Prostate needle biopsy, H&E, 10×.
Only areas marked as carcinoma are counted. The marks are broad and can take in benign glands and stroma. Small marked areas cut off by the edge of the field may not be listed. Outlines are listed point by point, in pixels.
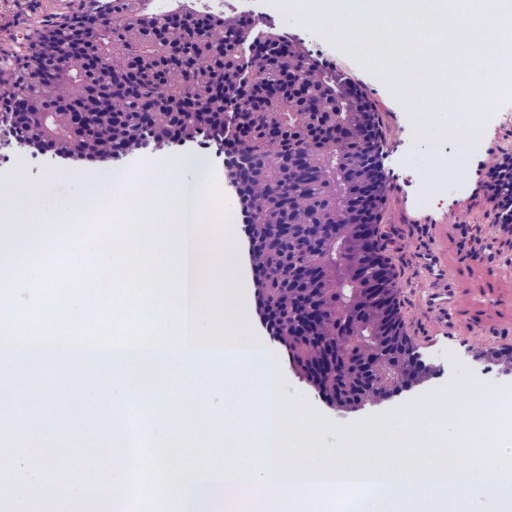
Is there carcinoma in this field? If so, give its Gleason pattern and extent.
Yes: adenocarcinoma of the prostate, Gleason pattern 4.
Pattern 4 in about 70% of the tissue.
There is a cribriform component.
Pattern 4:
36,40 12,110 14,133 27,145 92,164 146,147 224,148 251,236 261,318 327,410 376,406 435,379 435,361 430,368 415,348 384,250 377,112 332,58 282,35 253,37 247,52 245,38 256,29 250,16 137,14 145,0 110,0